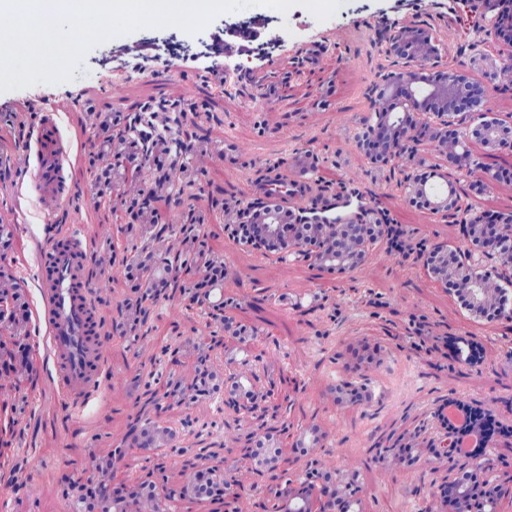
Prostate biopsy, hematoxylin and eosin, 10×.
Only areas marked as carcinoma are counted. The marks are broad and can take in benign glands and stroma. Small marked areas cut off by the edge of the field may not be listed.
Diagnosis: adenocarcinoma of the prostate
Gleason pattern 4: nearly all of the tissue
Cribriform pattern: absent.